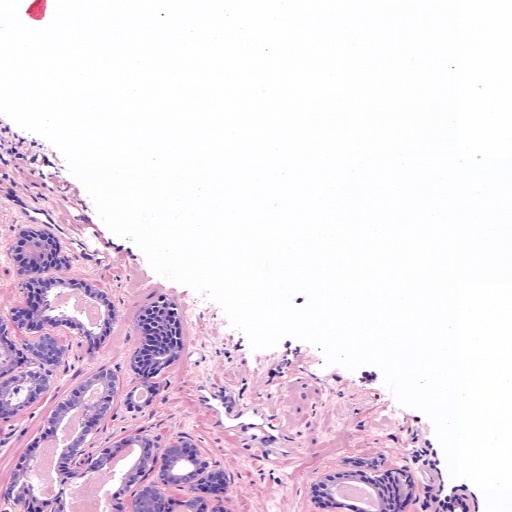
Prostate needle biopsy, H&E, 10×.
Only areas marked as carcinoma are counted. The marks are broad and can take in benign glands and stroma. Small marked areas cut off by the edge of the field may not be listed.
Diagnosis: prostatic adenocarcinoma
Gleason pattern 3: about 35% of the tissue